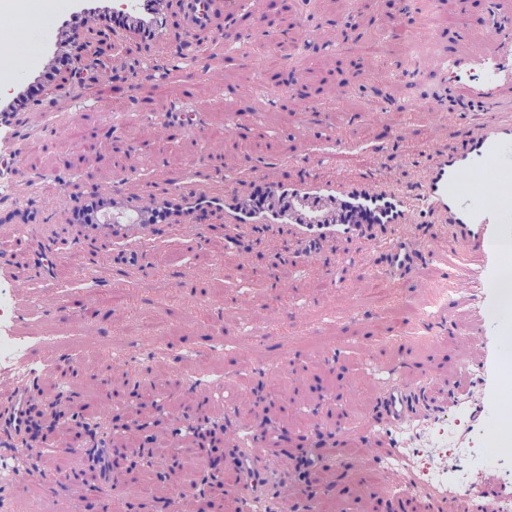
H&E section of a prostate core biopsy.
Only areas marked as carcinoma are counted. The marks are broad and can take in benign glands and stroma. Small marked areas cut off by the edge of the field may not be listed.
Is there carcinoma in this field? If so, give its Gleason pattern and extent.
No carcinoma. Benign prostate.